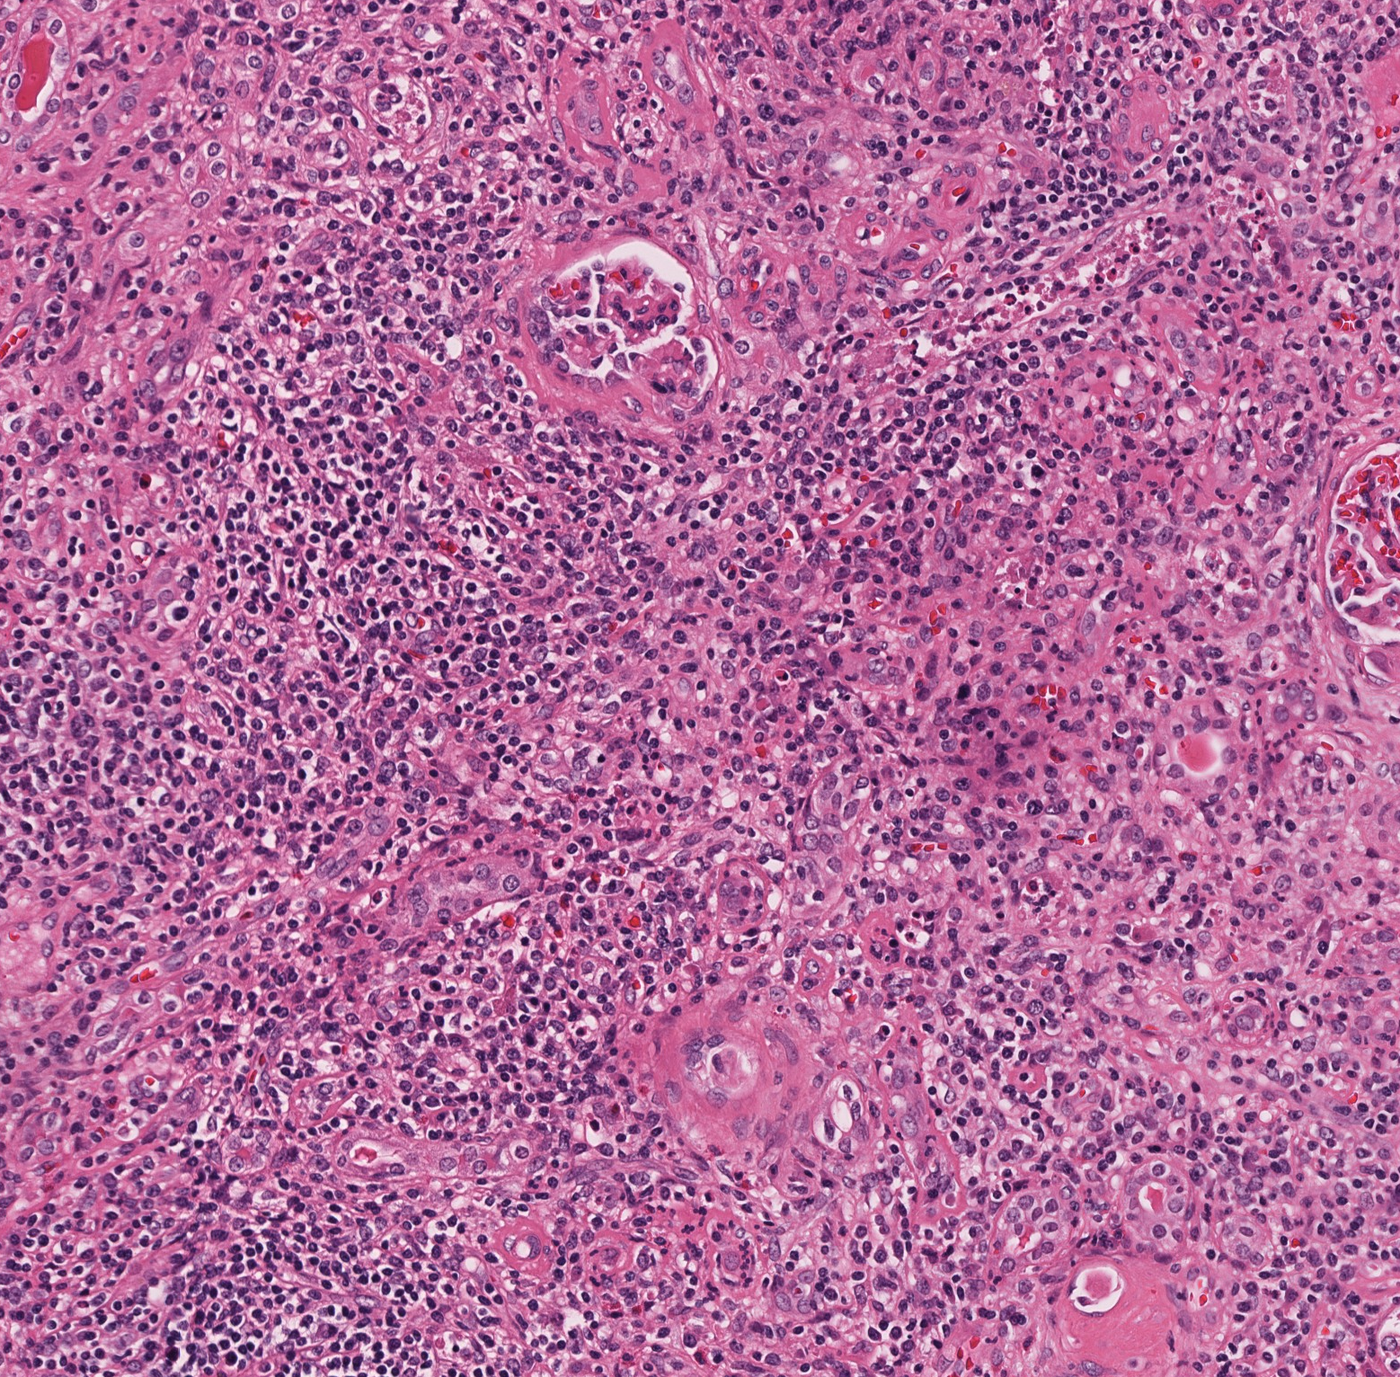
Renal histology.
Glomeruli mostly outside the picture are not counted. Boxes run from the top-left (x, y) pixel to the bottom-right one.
2 glomeruli, none sclerotic.
Non-sclerosed:
- (506, 234) to (730, 446)
- (1307, 427) to (1399, 687) (cut by the edge)